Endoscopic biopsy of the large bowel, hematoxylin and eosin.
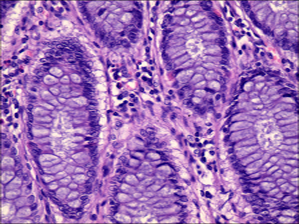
Diagnosis: normal mucosa.